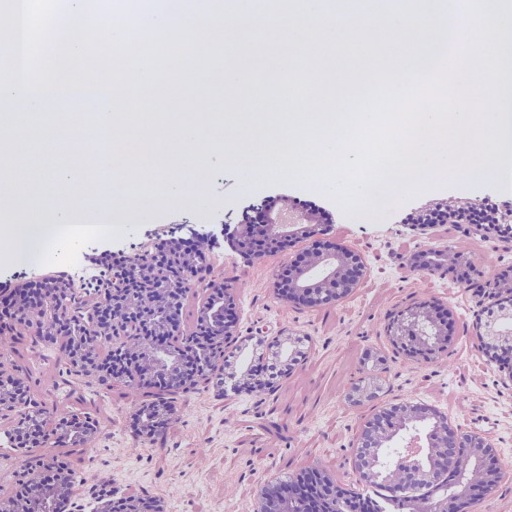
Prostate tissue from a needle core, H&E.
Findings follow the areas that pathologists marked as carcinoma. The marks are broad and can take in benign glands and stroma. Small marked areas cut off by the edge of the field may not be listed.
Diagnosis: adenocarcinoma of the prostate
Gleason pattern 3: about 45% of the tissue
Gleason pattern 4: about 30% of the tissue